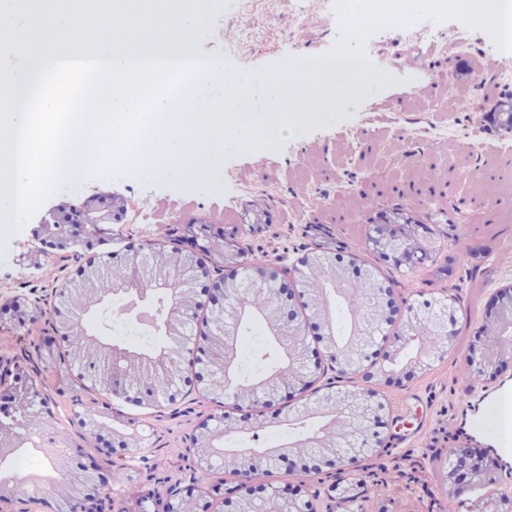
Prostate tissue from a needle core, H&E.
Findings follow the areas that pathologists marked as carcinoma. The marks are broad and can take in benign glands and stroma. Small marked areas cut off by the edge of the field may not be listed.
Prostatic adenocarcinoma, Gleason pattern 3 in about 50% and pattern 4 in about 15% of the tissue.